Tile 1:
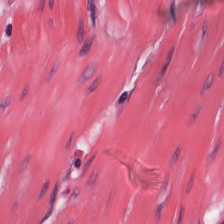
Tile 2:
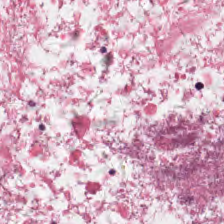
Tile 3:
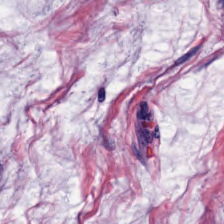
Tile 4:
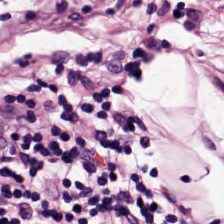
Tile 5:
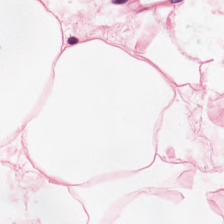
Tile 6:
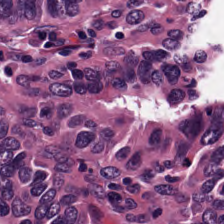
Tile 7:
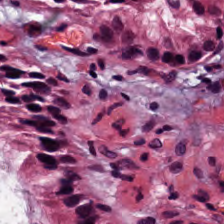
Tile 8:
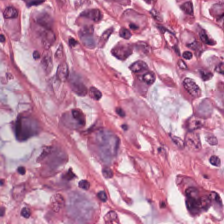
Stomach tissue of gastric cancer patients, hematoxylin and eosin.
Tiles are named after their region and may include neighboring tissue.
Tile 1: smooth muscle.
Tile 2: debris.
Tile 3: mucin.
Tile 4: lymphocyte aggregate.
Tile 5: adipose tissue.
Tile 6: tumor epithelium.
Tile 7: tumor epithelium.
Tile 8: tumor epithelium.